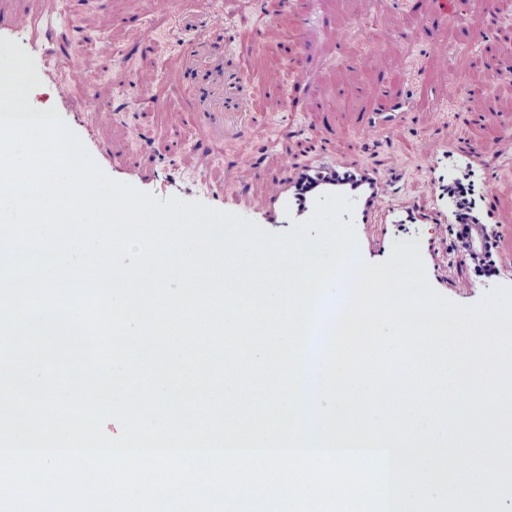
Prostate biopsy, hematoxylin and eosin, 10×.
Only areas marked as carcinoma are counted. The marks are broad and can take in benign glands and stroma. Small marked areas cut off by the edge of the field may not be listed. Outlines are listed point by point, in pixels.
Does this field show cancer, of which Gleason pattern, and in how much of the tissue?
No carcinoma. Benign prostate.